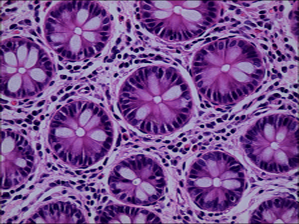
Endoscopic biopsy of the large bowel, hematoxylin and eosin.
Findings: benign colorectal glands without dysplasia.